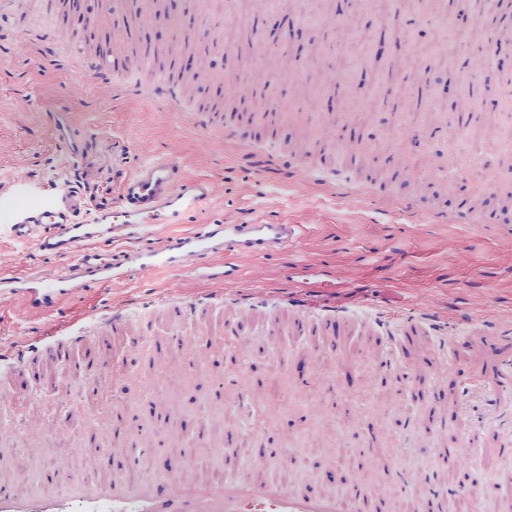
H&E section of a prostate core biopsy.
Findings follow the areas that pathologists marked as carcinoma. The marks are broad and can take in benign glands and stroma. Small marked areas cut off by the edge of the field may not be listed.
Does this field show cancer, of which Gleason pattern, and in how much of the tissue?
Benign prostatic tissue; no carcinoma.